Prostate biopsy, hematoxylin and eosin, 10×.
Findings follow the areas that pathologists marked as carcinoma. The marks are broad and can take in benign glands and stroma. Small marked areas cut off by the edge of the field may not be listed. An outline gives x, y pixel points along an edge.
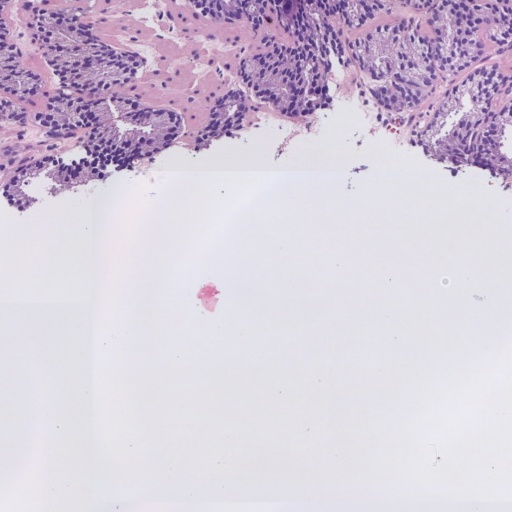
Diagnosis: adenocarcinoma
Gleason pattern 4: about 80% of the tissue
No cribriform glands.
Pattern 4:
(0, 0) (0, 205) (39, 197) (35, 181) (50, 196) (239, 130) (245, 112) (289, 125) (342, 90) (390, 107) (426, 150) (511, 181) (511, 0) (171, 0) (190, 26) (255, 48) (234, 91) (155, 112) (127, 95) (144, 59) (98, 40) (76, 0)